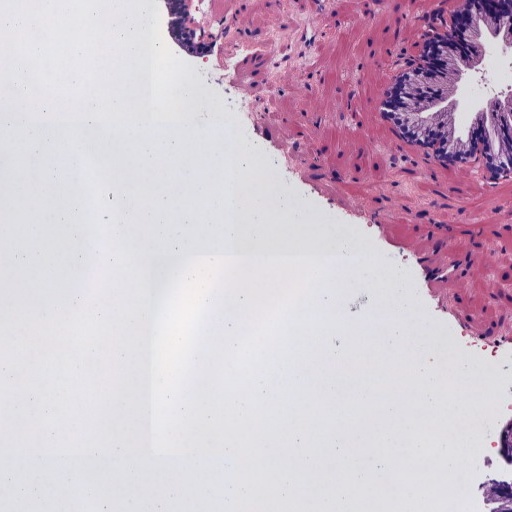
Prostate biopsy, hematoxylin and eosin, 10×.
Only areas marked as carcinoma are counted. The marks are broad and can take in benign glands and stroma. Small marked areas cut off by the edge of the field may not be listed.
Benign prostatic tissue; no carcinoma.